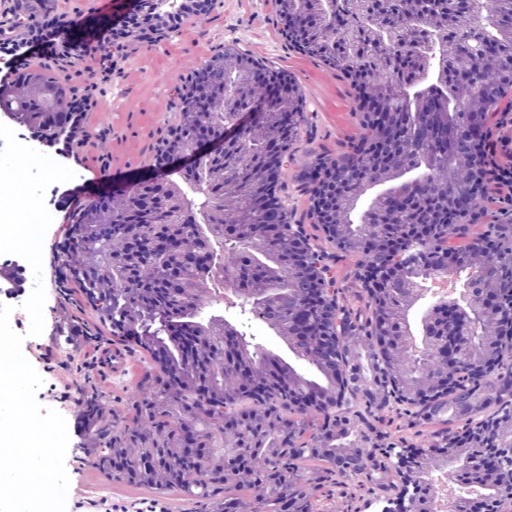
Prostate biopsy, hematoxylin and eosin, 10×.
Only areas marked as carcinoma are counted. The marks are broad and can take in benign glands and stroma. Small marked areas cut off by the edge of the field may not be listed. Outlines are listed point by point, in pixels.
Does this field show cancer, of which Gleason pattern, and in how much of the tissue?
Yes: prostatic adenocarcinoma, Gleason pattern 4.
Pattern 4 in about 20% of the tissue.
Pattern 4:
511,340 496,387 448,421 217,409 135,378 82,424 76,468 98,511 511,511